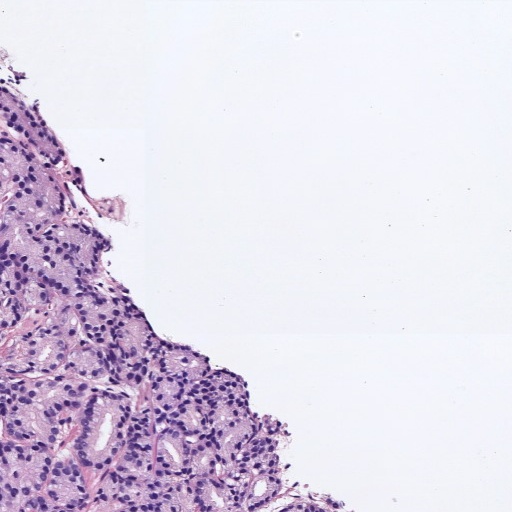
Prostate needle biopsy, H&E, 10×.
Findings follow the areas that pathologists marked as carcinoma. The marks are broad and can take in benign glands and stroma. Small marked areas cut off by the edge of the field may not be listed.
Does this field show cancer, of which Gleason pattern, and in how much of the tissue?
Yes: prostatic adenocarcinoma, Gleason pattern 4.
Pattern 4 in nearly all of the tissue.